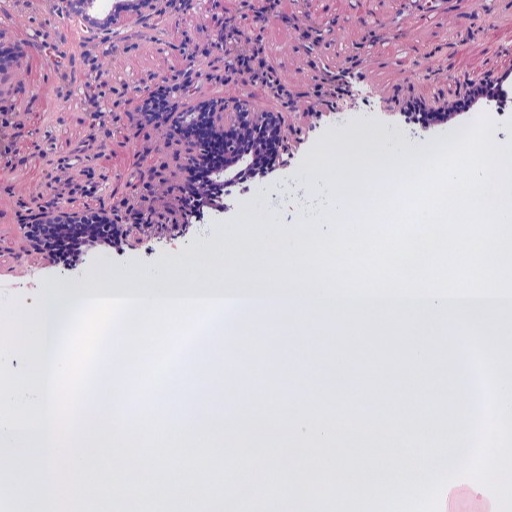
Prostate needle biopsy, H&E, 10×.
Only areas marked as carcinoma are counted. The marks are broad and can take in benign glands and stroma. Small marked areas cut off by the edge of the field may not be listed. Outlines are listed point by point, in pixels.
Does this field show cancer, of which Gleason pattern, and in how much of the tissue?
Benign prostatic tissue; no carcinoma.